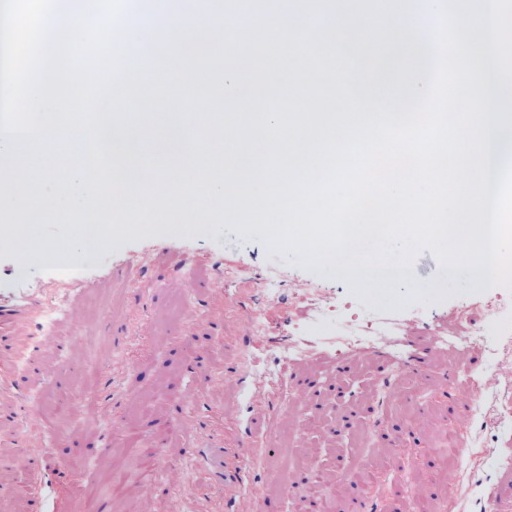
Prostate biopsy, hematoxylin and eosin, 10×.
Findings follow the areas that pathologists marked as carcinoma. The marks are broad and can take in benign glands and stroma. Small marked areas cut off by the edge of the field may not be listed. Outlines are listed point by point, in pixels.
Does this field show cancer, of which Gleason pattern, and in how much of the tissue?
Benign prostatic tissue; no carcinoma.